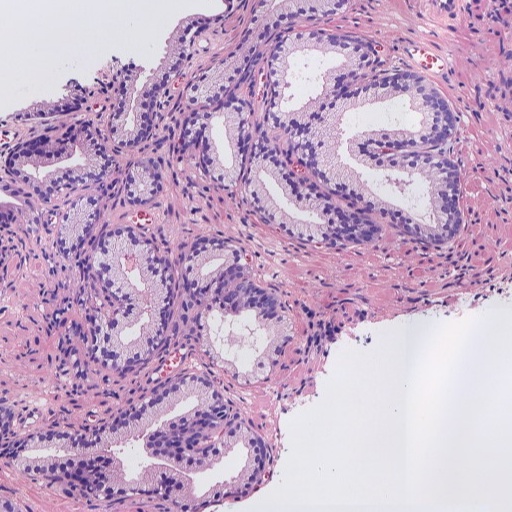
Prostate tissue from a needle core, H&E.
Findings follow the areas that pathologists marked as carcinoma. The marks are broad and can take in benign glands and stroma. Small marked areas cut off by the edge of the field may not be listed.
Benign prostatic tissue; no carcinoma.